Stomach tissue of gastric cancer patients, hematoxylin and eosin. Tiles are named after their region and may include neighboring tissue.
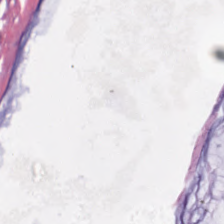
Region of adipose tissue.
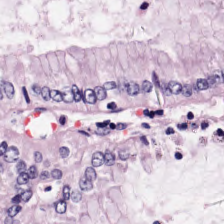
Region of normal mucosa.
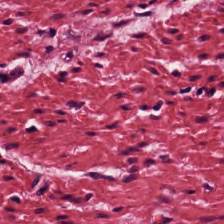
Region of muscle.
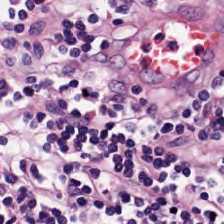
Region of lymphocyte aggregate.